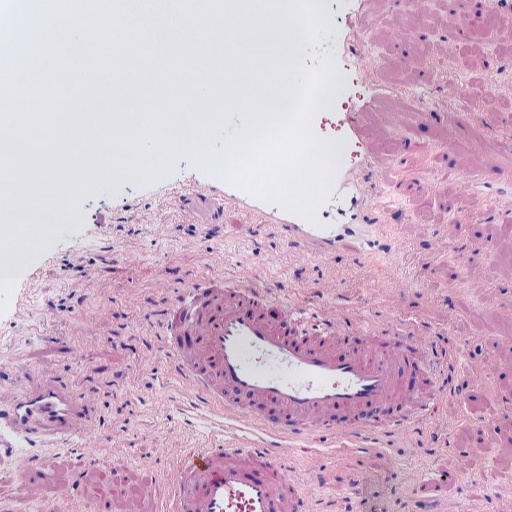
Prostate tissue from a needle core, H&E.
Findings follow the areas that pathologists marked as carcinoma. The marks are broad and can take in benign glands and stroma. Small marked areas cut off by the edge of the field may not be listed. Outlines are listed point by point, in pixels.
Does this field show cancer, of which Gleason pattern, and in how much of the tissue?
No carcinoma. Benign prostate.